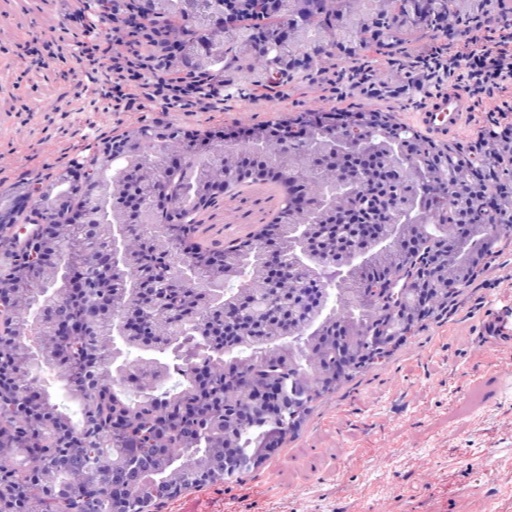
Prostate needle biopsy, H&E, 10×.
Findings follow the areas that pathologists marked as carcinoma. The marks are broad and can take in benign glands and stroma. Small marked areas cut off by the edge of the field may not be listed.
Adenocarcinoma, Gleason pattern 4 in about 85% of the tissue.
Cribriform pattern: absent.